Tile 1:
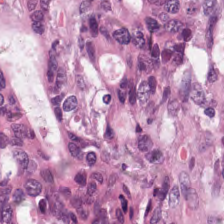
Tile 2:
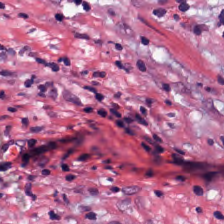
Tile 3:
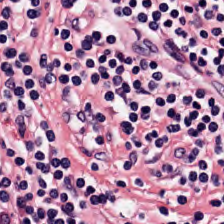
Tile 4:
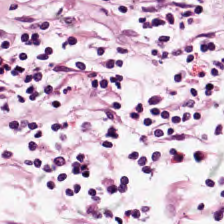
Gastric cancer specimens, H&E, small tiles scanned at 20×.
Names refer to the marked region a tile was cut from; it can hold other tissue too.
Tile 1: tumor epithelium.
Tile 2: stroma.
Tile 3: lymphocyte aggregate.
Tile 4: lymphocyte aggregate.